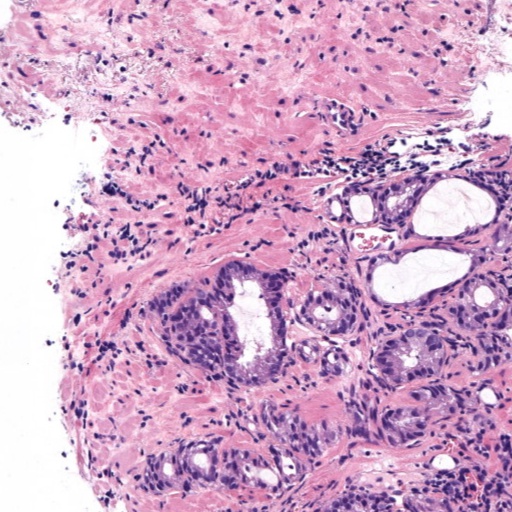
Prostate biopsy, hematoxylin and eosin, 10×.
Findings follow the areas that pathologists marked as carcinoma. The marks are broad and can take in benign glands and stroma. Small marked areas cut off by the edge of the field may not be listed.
Adenocarcinoma, Gleason pattern 3 in about 10% and pattern 4 in about 5% of the tissue.